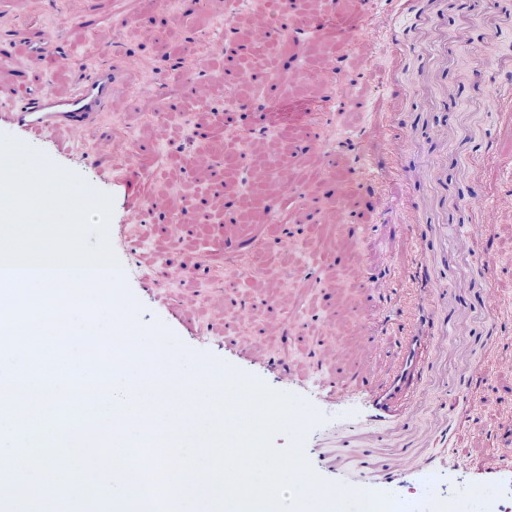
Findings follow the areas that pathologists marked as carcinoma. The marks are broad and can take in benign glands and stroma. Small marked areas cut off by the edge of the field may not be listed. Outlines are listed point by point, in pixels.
Prostate needle biopsy, H&E, 10×.
Benign prostatic tissue; no carcinoma.